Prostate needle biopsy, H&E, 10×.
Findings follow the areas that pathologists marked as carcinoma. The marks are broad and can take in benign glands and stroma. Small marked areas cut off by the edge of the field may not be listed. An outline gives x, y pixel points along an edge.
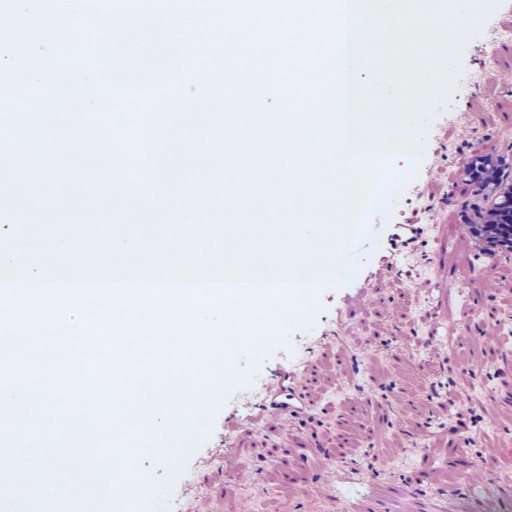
Prostatic adenocarcinoma, Gleason pattern 4 in about 10% of the tissue.
Cribriform pattern: absent.
Pattern 4:
(511, 121) (474, 140) (460, 155) (449, 193) (459, 235) (504, 249) (511, 246)